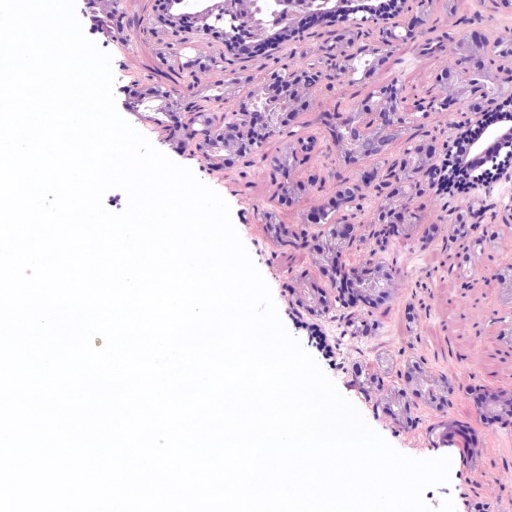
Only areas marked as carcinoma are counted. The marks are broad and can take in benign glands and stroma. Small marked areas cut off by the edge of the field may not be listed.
H&E section of a prostate core biopsy.
Adenocarcinoma, Gleason pattern 4 in about 80% of the tissue.